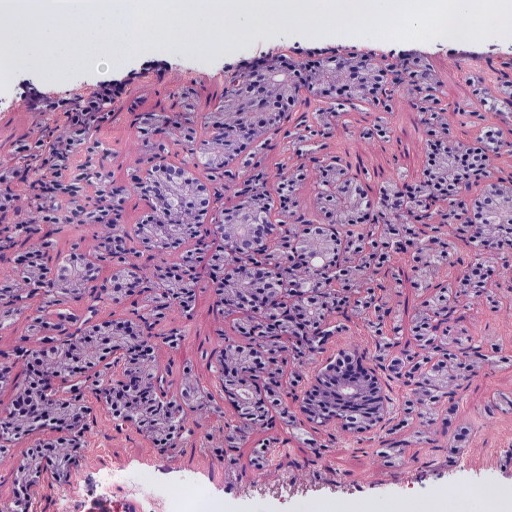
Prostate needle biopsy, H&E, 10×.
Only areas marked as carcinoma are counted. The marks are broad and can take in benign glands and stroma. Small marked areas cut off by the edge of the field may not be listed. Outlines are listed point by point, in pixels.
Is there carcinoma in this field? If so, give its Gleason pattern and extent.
Yes: adenocarcinoma of the prostate, Gleason pattern 5.
Pattern 5 in about 85% of the tissue.
Pattern 5:
511,103 368,53 243,62 210,107 195,84 127,103 159,60 67,102 23,93 31,126 0,135 0,455 45,437 9,466 7,509 75,468 90,397 169,468 199,421 235,491 249,438 251,475 288,438 326,454 308,427 369,433 386,479 406,456 408,482 456,465 511,415 511,392 458,410 511,365